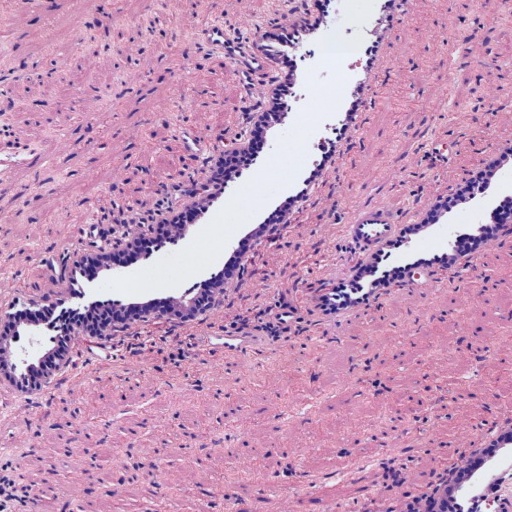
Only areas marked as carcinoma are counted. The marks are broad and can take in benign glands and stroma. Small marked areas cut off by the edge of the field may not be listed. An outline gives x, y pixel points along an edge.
Prostate tissue from a needle core, H&E.
No carcinoma. Benign prostate.